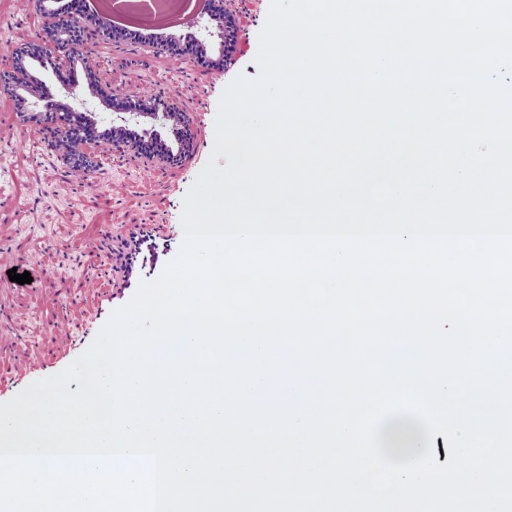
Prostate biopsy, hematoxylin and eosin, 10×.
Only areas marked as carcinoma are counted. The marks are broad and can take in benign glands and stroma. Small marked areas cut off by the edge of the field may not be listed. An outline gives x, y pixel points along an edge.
Benign prostatic tissue; no carcinoma.